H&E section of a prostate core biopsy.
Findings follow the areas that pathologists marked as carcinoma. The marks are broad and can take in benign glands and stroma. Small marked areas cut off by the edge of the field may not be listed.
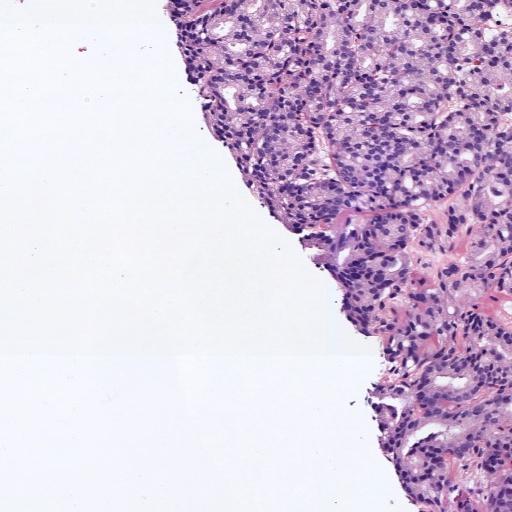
Prostatic adenocarcinoma, Gleason pattern 4 in nearly all of the tissue.
No cribriform glands.